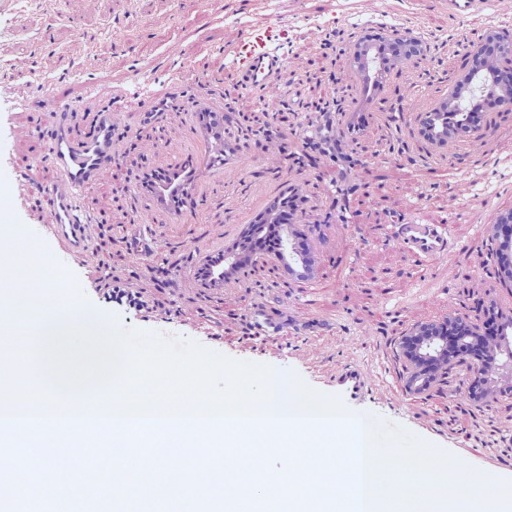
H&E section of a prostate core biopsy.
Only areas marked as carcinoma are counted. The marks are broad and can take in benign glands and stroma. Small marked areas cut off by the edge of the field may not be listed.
No carcinoma. Benign prostate.